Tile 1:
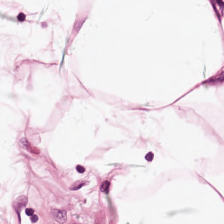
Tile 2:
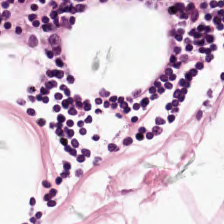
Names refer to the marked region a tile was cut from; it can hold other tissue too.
H&E tiles of stomach tissue.
Tile 1: adipose tissue.
Tile 2: lymphocyte aggregate.